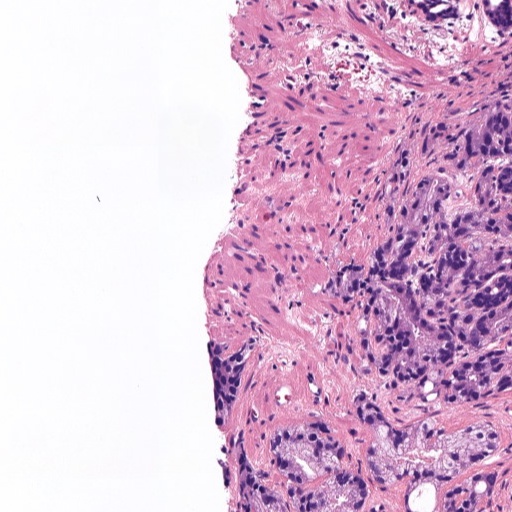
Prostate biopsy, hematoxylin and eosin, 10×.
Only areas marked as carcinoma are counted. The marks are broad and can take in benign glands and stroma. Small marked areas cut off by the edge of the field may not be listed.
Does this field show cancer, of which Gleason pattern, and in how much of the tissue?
Yes: prostatic adenocarcinoma, Gleason pattern 4.
Pattern 4 in about 60% of the tissue.